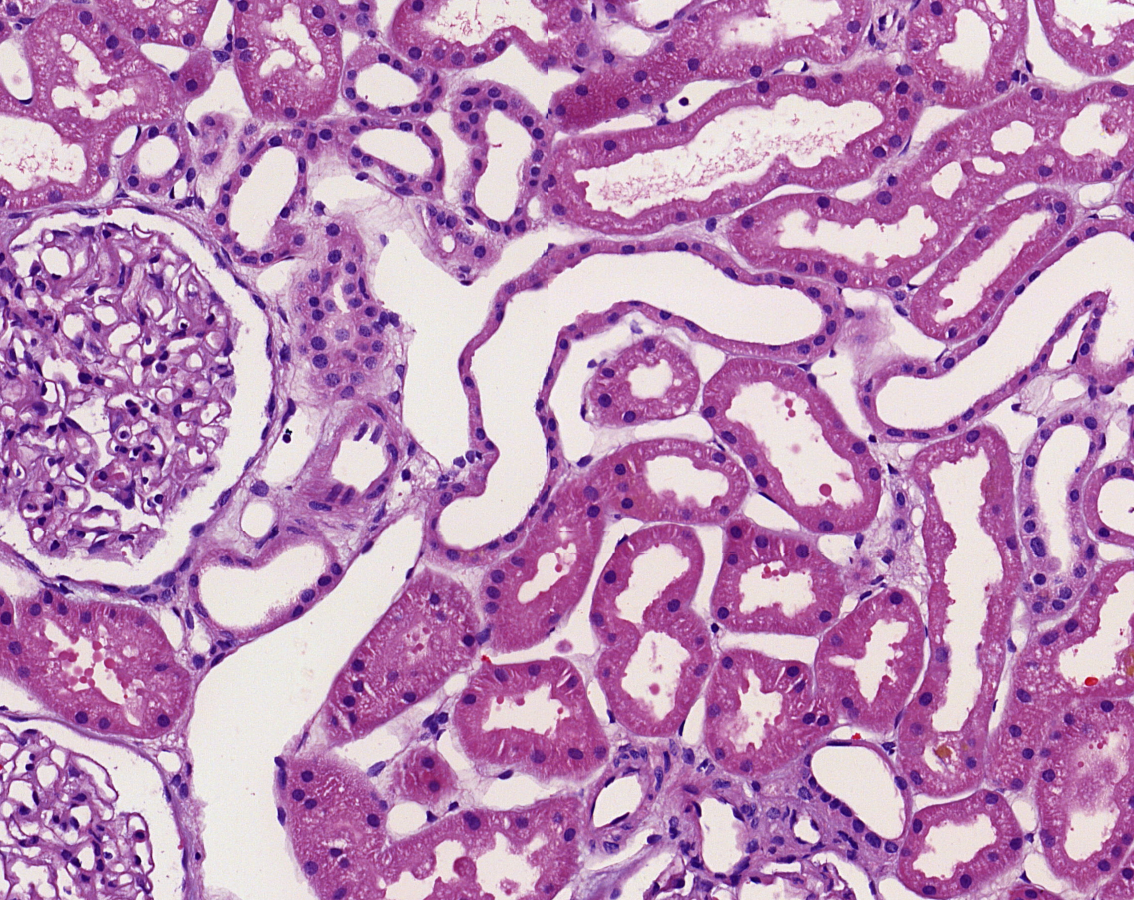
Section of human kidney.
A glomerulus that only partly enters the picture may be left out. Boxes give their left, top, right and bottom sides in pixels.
3 glomeruli, none sclerosed.
Normal:
- left=0, top=193, right=293, bottom=604 (cut by the edge)
- left=0, top=685, right=209, bottom=899 (cut by the edge)
- left=567, top=766, right=887, bottom=899 (cut by the edge)